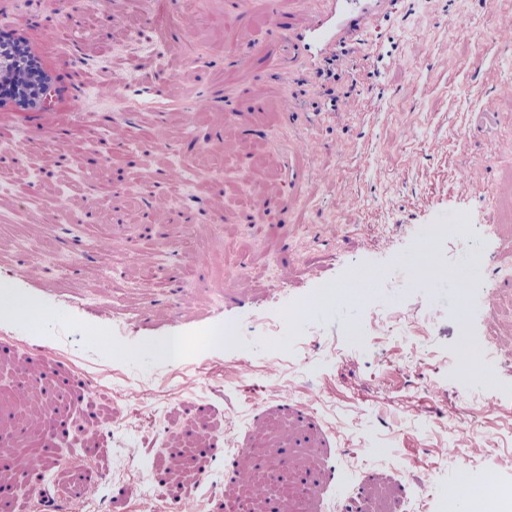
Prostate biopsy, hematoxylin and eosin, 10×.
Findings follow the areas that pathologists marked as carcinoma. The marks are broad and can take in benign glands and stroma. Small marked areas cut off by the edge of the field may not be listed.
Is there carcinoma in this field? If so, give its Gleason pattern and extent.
Benign prostatic tissue; no carcinoma.